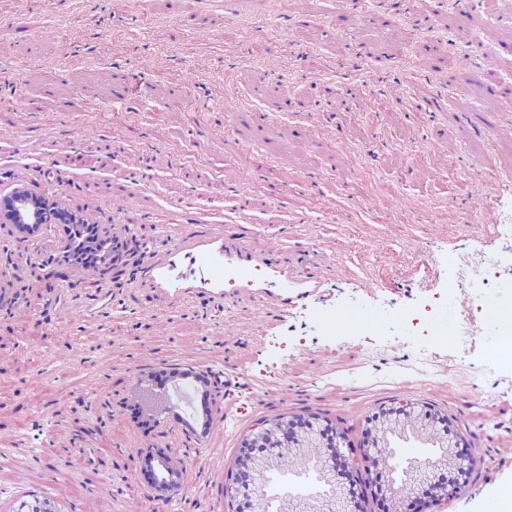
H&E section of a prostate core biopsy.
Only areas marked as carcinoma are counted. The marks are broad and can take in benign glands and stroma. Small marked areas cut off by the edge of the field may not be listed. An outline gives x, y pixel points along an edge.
No carcinoma. Benign prostate.